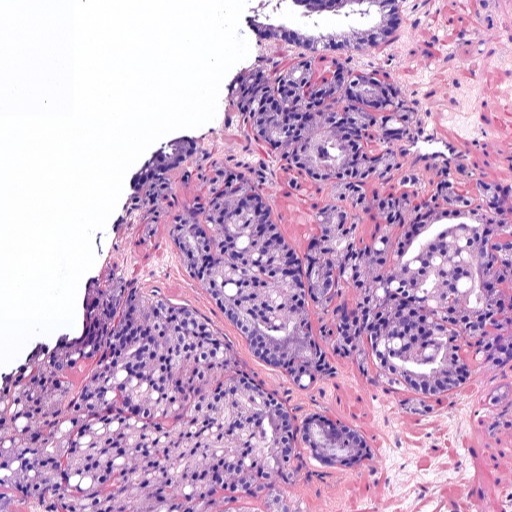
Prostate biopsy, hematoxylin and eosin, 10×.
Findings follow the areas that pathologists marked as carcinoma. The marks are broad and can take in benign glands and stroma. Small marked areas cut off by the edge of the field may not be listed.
Prostatic adenocarcinoma, Gleason pattern 4 in about 65% and pattern 3 in under 5% of the tissue.